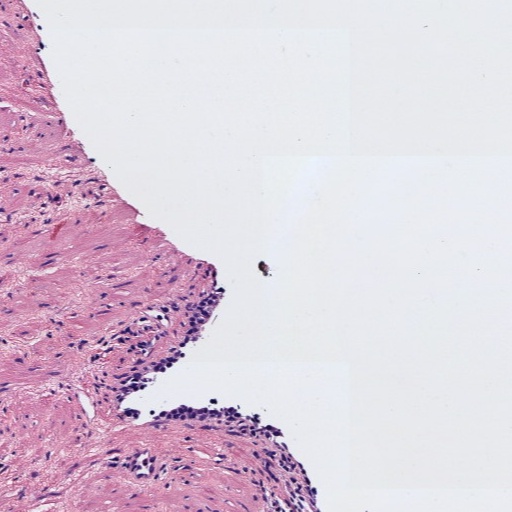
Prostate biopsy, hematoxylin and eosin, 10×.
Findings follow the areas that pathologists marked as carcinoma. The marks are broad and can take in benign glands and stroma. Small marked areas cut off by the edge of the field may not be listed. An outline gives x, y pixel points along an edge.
Benign prostatic tissue; no carcinoma.